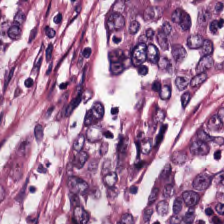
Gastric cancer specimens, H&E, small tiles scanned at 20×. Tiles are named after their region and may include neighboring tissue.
Tissue class: tumor epithelium.
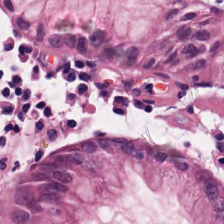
Tissue class: normal gastric mucosa.
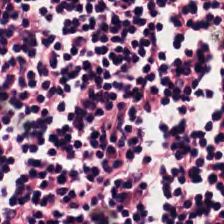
Tissue class: lymphocyte aggregate.
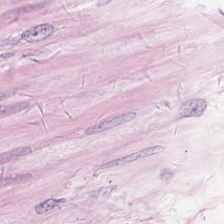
Tissue class: smooth muscle.